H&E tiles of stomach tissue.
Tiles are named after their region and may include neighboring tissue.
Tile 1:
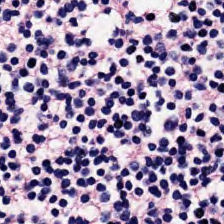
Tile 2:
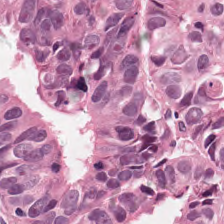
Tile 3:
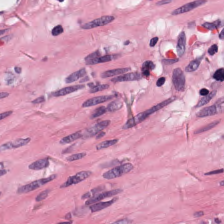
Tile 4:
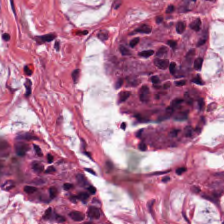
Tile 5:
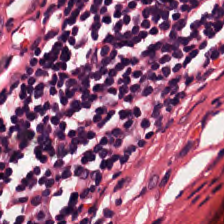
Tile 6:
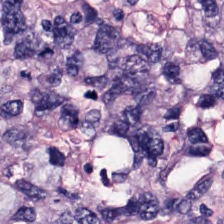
Tile 1: lymphocyte aggregate.
Tile 2: tumor epithelium.
Tile 3: muscle.
Tile 4: tumor epithelium.
Tile 5: lymphocyte aggregate.
Tile 6: tumor epithelium.